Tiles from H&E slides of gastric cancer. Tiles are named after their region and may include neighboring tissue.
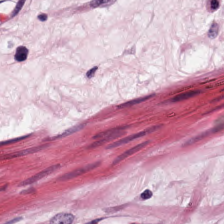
Tissue class: smooth muscle.